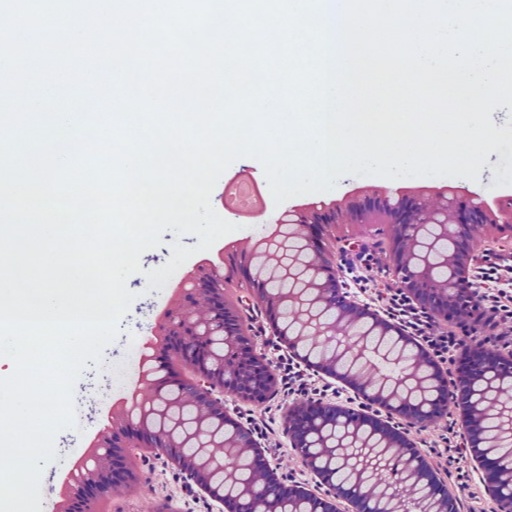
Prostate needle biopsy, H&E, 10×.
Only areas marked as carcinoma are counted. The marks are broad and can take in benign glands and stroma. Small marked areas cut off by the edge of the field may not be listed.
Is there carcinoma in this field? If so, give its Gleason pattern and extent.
No carcinoma. Benign prostate.